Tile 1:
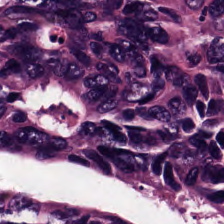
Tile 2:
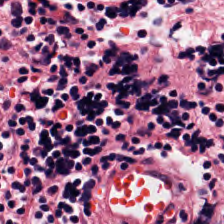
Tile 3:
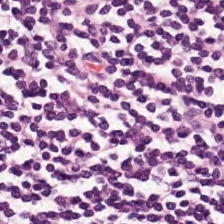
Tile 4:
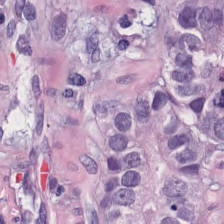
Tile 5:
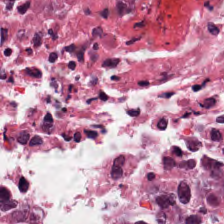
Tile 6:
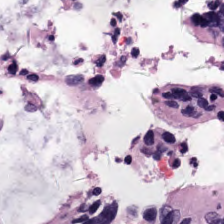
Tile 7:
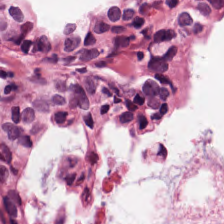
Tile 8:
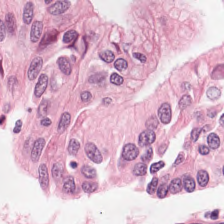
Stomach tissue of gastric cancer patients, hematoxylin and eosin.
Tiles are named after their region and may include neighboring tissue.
Tile 1: tumor epithelium.
Tile 2: lymphocyte aggregate.
Tile 3: lymphocyte aggregate.
Tile 4: tumor epithelium.
Tile 5: debris.
Tile 6: mucin.
Tile 7: tumor epithelium.
Tile 8: tumor epithelium.